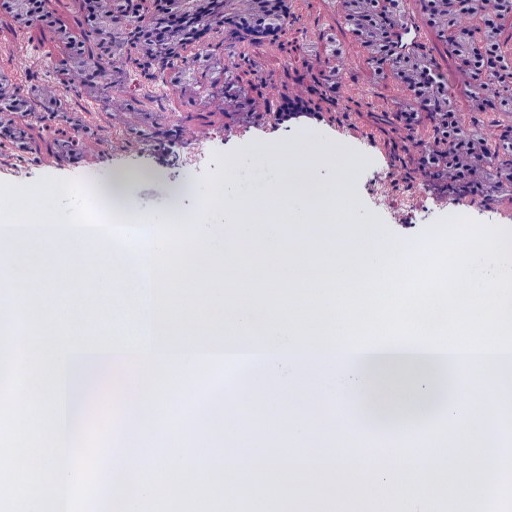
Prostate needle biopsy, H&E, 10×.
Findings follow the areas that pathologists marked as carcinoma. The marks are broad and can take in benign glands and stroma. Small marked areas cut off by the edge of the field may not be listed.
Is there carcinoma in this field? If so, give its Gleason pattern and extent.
Yes: adenocarcinoma, Gleason pattern 5.
Pattern 5 in about 85% of the tissue.